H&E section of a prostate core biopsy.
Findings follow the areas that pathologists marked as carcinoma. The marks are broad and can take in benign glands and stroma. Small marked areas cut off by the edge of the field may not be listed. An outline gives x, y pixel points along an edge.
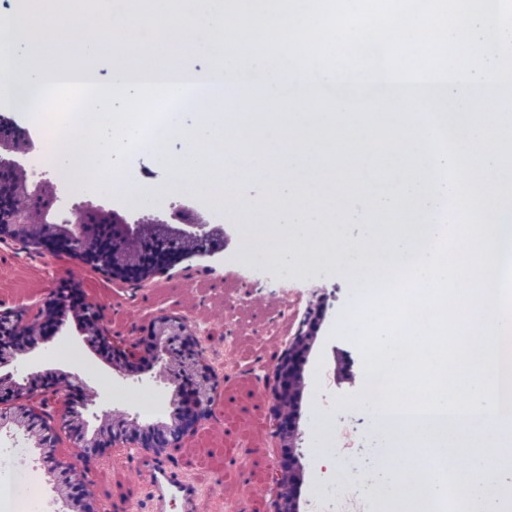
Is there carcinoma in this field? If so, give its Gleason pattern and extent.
No carcinoma. Benign prostate.